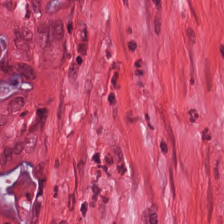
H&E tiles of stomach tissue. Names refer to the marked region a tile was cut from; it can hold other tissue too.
Region of smooth muscle.